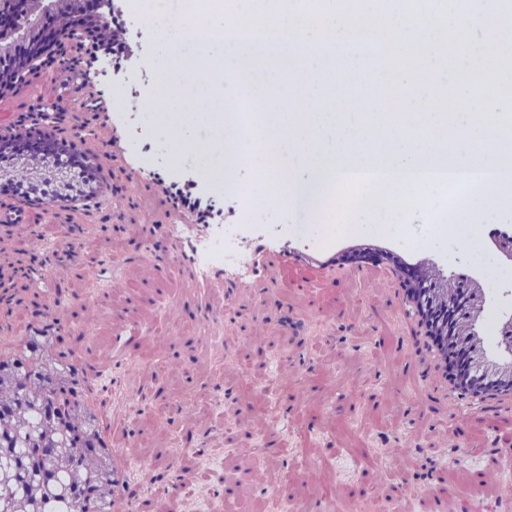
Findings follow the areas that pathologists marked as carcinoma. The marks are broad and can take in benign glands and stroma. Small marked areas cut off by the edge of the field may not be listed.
Prostate needle biopsy, H&E, 10×.
Prostatic adenocarcinoma, Gleason pattern 4 in about 10% of the tissue.
No cribriform glands.